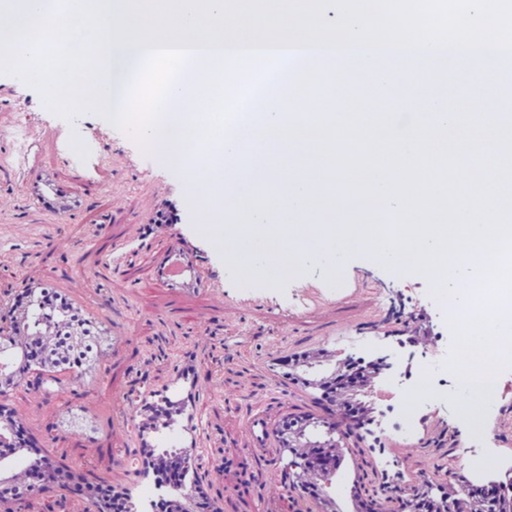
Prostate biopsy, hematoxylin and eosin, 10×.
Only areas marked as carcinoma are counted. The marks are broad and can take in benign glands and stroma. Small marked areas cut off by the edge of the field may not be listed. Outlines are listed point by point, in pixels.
Prostatic adenocarcinoma, Gleason pattern 4 in about 30% and pattern 3 in under 5% of the tissue.
No cribriform glands.
Pattern 4:
38,292 21,325 0,333 0,464 7,465 7,473 0,474 0,502 61,491 94,511 221,511 207,484 199,445 204,372 197,361 169,371 147,394 148,408 136,424 134,477 122,488 106,487 75,463 82,448 110,435 107,420 94,406 68,408 42,437 24,435 24,412 56,405 67,378 97,372 107,351 87,301 71,289
271,426 269,444 293,464 293,487 303,505 320,511 446,511 433,499 381,478 362,443 341,422 316,411 295,411
Pattern 3:
0,179 0,305 63,224 50,221 30,207 21,193